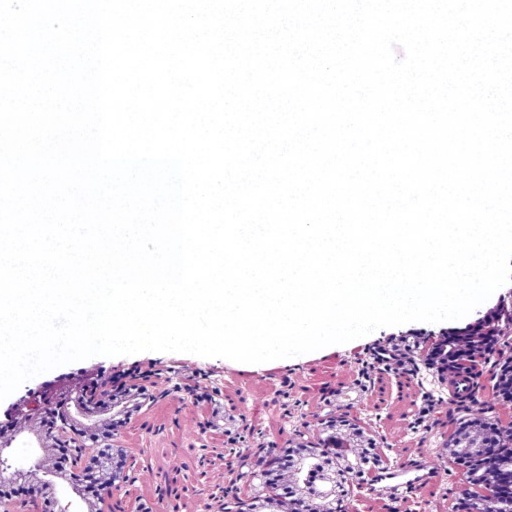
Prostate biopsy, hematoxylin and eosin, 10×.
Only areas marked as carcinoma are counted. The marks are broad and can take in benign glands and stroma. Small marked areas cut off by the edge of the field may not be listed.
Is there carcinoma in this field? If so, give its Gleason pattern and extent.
Yes: prostatic adenocarcinoma, Gleason pattern 4.
Pattern 4 in about 20% of the tissue.